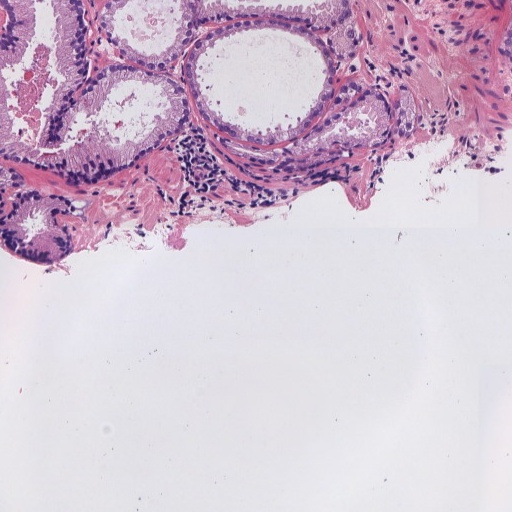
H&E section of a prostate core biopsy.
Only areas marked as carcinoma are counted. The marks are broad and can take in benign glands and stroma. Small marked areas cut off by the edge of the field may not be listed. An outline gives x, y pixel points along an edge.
Adenocarcinoma, Gleason pattern 3 in about 65% of the tissue.
Pattern 3:
0,0 0,248 30,266 73,261 79,192 139,166 187,120 254,178 308,175 403,135 399,100 343,63 356,0